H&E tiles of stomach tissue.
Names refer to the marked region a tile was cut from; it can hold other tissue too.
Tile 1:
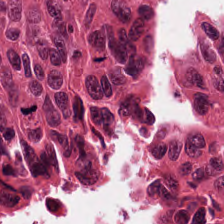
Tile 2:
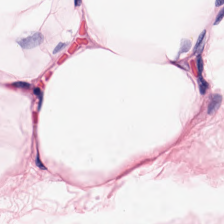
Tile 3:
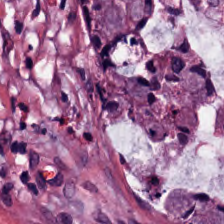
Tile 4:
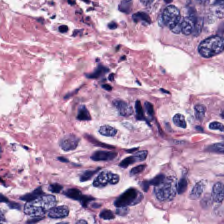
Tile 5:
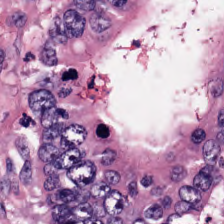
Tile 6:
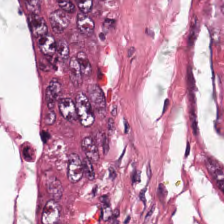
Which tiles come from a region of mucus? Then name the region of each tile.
None of them.
Tile 1: tumor epithelium.
Tile 2: adipose tissue.
Tile 3: tumor epithelium.
Tile 4: tumor epithelium.
Tile 5: tumor epithelium.
Tile 6: tumor epithelium.